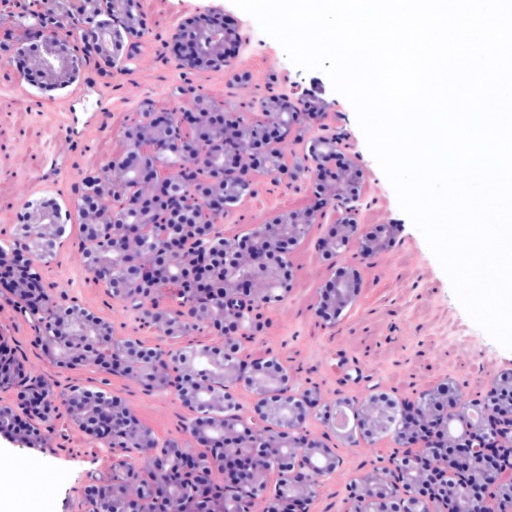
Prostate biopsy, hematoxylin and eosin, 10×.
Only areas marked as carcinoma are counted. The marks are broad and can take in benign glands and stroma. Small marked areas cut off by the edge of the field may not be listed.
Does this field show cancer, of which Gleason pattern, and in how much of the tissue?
Yes: prostatic adenocarcinoma, Gleason pattern 4.
Pattern 4 in about 75% of the tissue.
No cribriform glands.